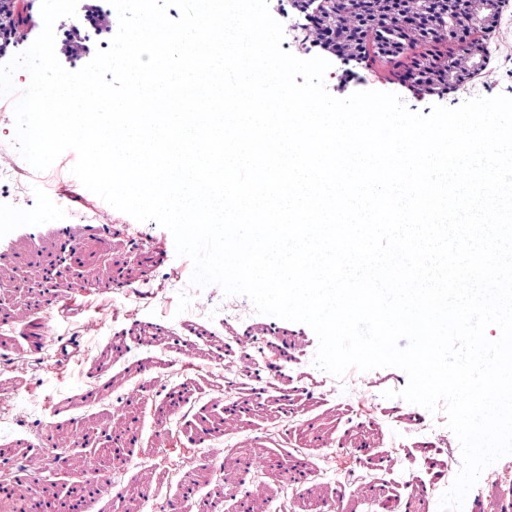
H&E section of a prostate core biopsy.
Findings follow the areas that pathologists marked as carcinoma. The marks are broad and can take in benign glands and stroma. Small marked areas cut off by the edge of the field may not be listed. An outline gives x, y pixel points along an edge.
Prostatic adenocarcinoma, Gleason pattern 4 in about 10% of the tissue.
Pattern 4:
(303, 15) (324, 52) (351, 73) (440, 94) (475, 73) (496, 0) (303, 0)